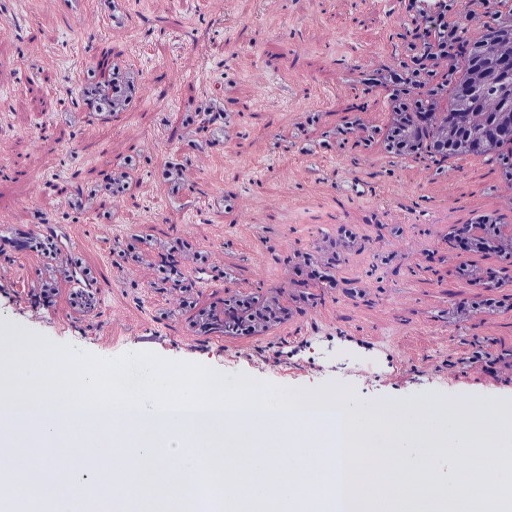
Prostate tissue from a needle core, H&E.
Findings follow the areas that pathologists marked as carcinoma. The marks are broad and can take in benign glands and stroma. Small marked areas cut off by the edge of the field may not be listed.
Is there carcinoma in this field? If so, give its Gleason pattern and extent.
Yes: adenocarcinoma, Gleason pattern 5.
Pattern 5 in about 45% of the tissue.